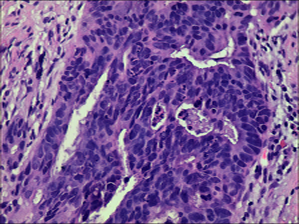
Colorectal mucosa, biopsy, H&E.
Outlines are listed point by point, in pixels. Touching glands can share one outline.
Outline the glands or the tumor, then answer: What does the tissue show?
Tumor epithelium:
21,118 13,121 9,125 7,138 2,145 2,155 5,166 11,169 17,165 22,155 24,128 26,123
92,0 100,27 62,76 20,191 44,223 81,223 134,175 105,223 228,223 270,113 247,56 250,6
Adenocarcinoma.